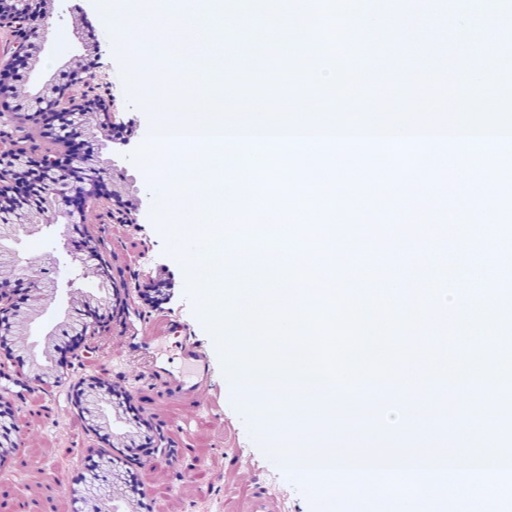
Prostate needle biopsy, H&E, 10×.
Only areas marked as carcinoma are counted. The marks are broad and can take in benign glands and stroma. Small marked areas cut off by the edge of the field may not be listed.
Benign prostatic tissue; no carcinoma.